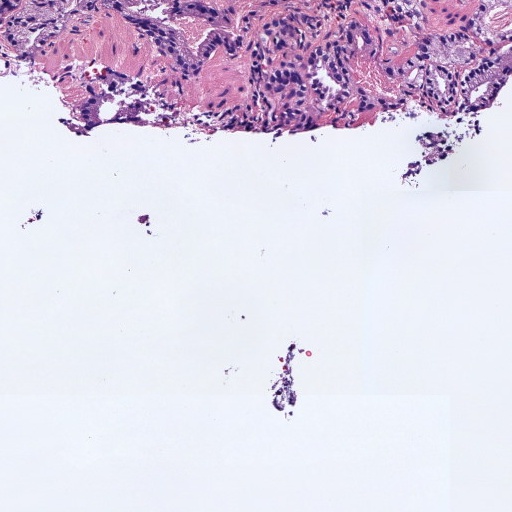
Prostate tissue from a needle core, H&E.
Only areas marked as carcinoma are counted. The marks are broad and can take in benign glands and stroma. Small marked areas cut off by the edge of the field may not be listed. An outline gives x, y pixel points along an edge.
Diagnosis: adenocarcinoma of the prostate
Gleason pattern 3: nearly all of the tissue
Pattern 3:
(0, 0) (0, 80) (52, 88) (55, 121) (78, 139) (126, 126) (181, 131) (190, 146) (216, 135) (314, 144) (320, 131) (433, 118) (401, 172) (422, 172) (478, 137) (511, 88) (511, 0)